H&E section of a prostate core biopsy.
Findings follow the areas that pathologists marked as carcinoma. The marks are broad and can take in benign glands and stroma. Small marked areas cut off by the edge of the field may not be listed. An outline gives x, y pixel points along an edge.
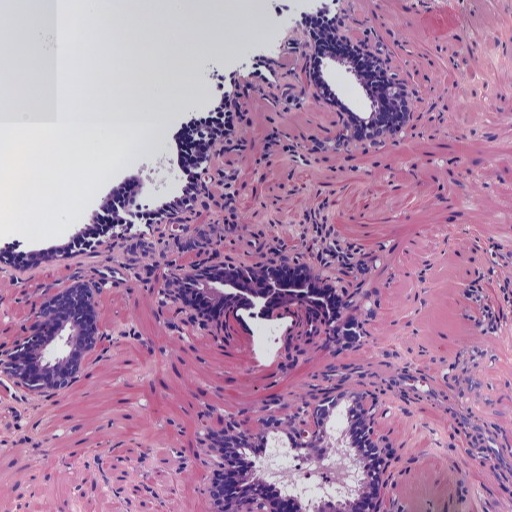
No carcinoma. Benign prostate.